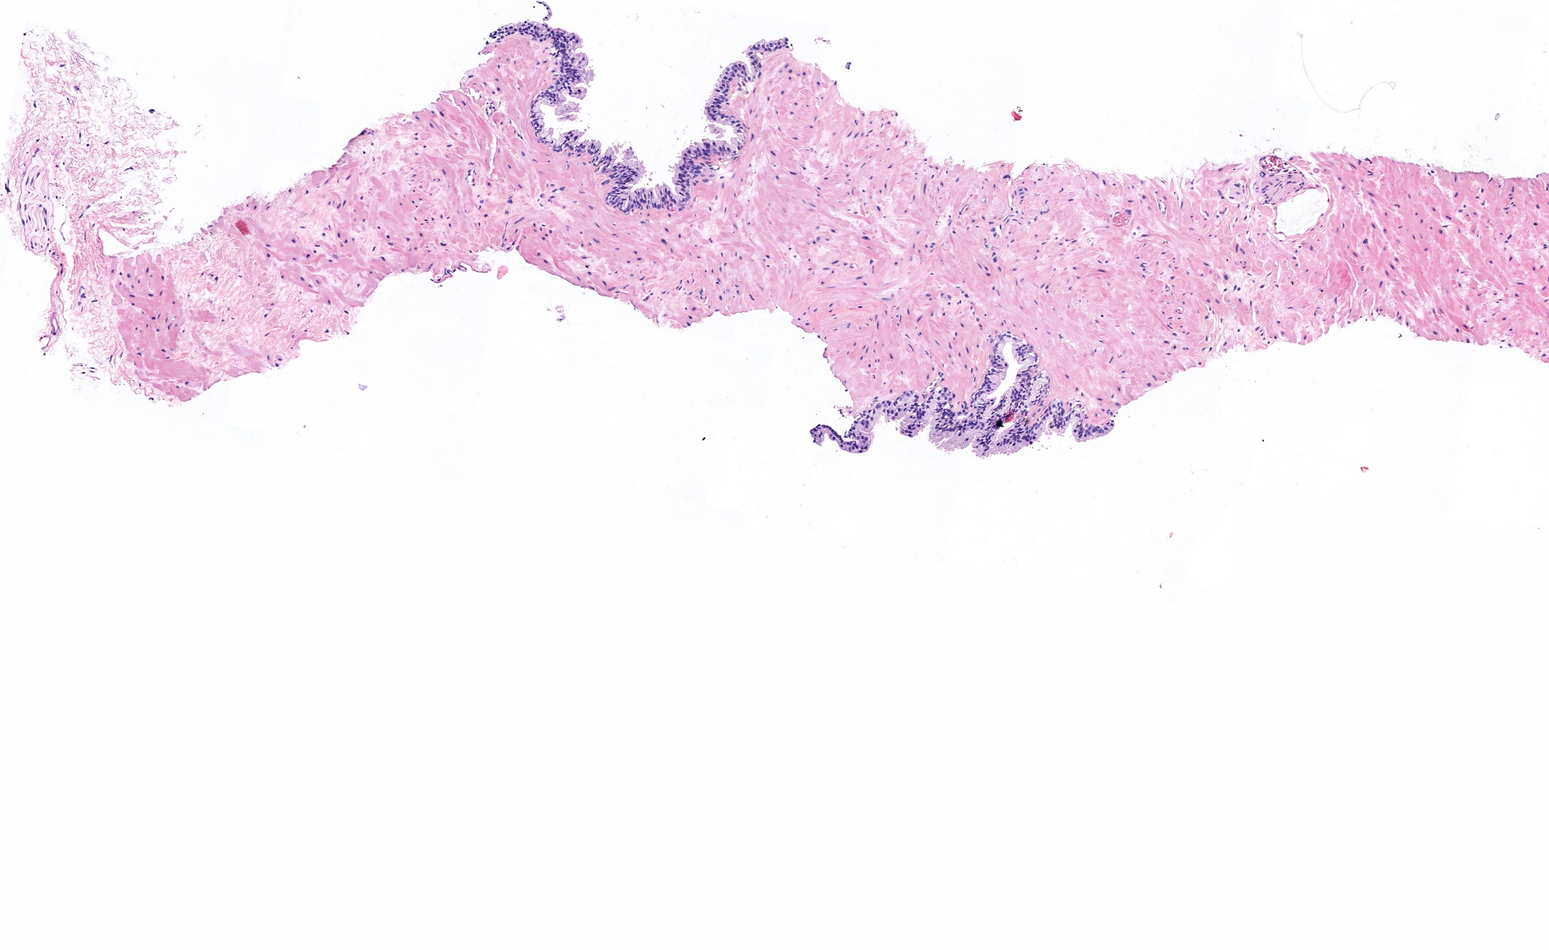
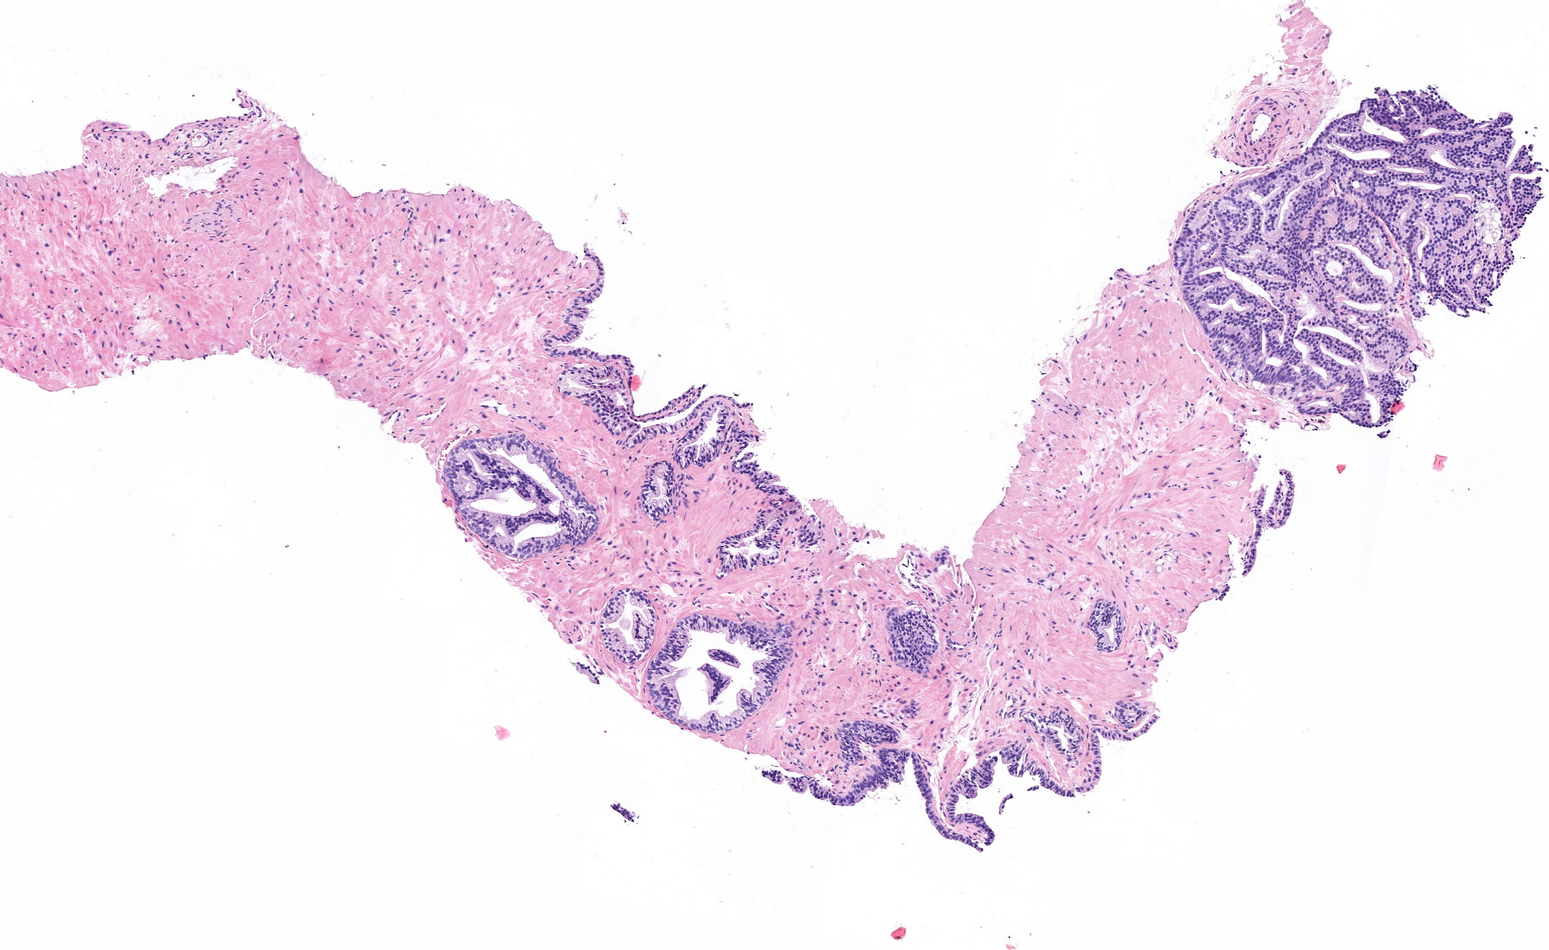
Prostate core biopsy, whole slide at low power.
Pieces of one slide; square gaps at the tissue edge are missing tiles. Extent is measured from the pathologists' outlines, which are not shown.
Adenocarcinoma, Gleason score 4+4=8, grade group 4.
Carcinoma involves about 10% of the tissue.
Cribriform pattern 4 is present.